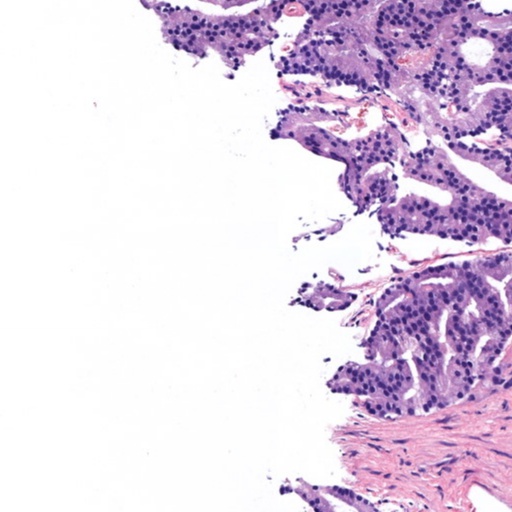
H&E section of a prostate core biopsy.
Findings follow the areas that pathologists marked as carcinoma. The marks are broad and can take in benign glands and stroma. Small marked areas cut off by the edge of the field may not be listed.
Prostatic adenocarcinoma, Gleason pattern 4 in about 60% of the tissue.